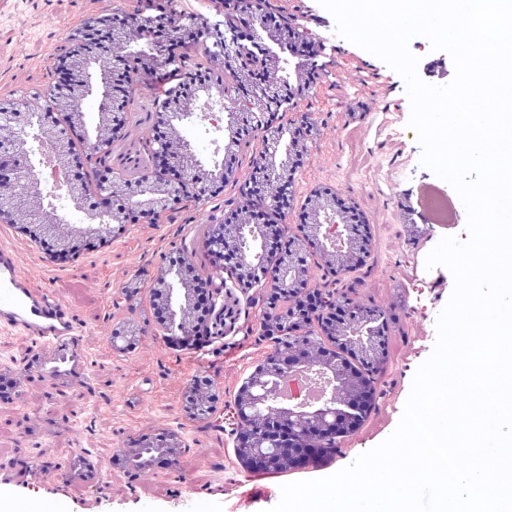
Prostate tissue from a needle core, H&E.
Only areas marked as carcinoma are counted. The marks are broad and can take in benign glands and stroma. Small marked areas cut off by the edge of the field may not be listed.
Adenocarcinoma of the prostate, Gleason pattern 3 in nearly all of the tissue.